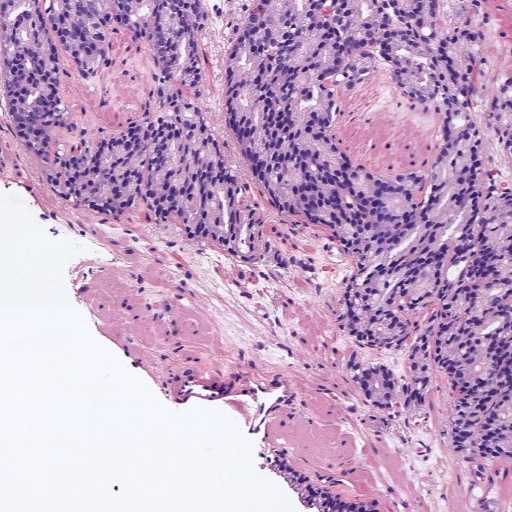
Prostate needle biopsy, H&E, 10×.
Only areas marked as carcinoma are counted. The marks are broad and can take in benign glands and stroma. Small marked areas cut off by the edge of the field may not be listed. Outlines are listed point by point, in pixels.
Diagnosis: adenocarcinoma
Gleason pattern 4: nearly all of the tissue
Pattern 4:
0,0 0,190 97,246 66,270 94,331 172,405 238,415 298,511 511,511 511,0